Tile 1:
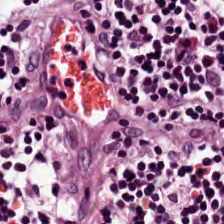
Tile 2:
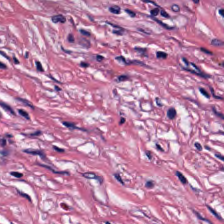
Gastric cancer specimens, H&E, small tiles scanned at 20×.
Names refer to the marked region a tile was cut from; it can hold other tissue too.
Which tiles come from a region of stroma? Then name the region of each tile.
Tile 2.
Tile 1: lymphocyte aggregate.
Tile 2: stroma.